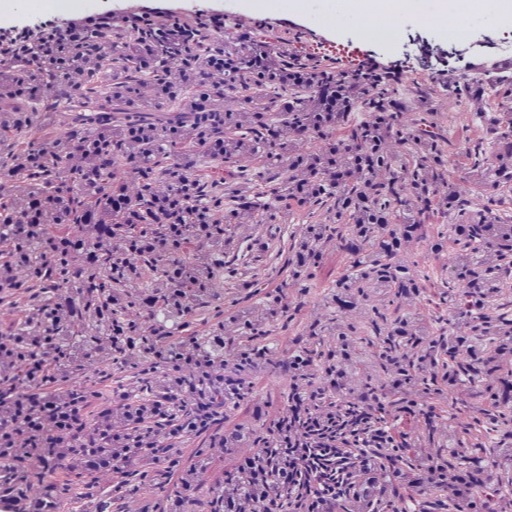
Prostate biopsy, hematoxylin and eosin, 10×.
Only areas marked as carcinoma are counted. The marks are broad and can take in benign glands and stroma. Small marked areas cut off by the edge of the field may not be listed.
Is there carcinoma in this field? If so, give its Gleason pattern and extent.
Yes: adenocarcinoma of the prostate, Gleason pattern 5.
Pattern 5 in nearly all of the tissue.